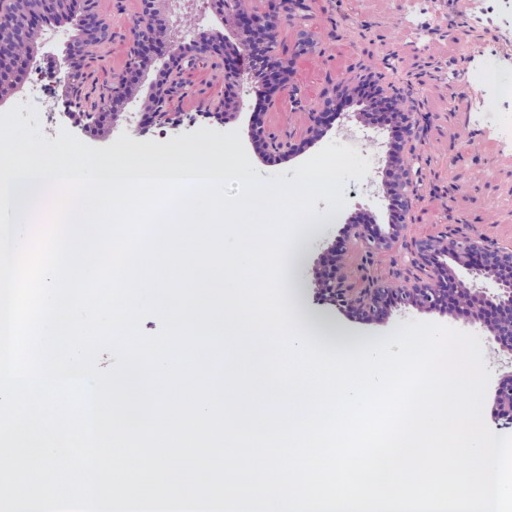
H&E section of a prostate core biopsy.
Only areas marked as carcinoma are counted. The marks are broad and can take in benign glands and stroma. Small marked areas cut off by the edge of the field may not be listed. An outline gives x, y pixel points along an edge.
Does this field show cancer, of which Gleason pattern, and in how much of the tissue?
No carcinoma. Benign prostate.